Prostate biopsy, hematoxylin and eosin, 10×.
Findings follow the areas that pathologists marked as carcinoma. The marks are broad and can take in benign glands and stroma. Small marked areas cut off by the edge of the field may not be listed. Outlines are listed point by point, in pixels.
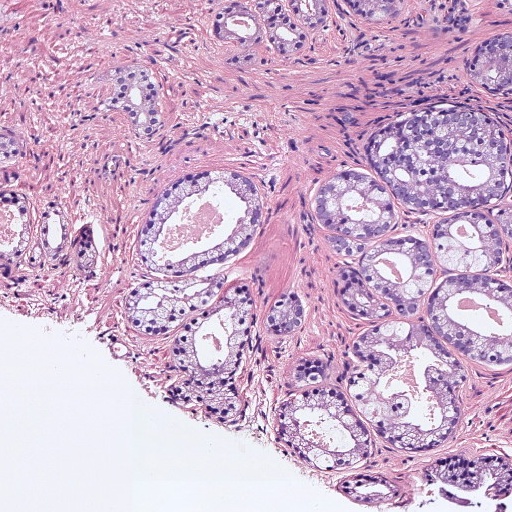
Adenocarcinoma of the prostate, Gleason pattern 3 in about 40% of the tissue.
Pattern 3:
146,184 121,240 129,271 118,292 118,327 136,348 160,352 172,375 205,395 240,394 267,371 253,287 266,277 262,257 269,238 284,234 301,244 328,245 318,256 331,271 333,304 356,339 338,377 288,396 271,418 280,455 304,474 337,479 378,462 386,447 429,452 453,445 469,430 480,398 511,384 511,330 505,329 511,263 489,274 448,277 408,226 401,203 367,165 344,162 317,171 294,206 282,203 253,171 227,160 171,169
208,37 224,50 271,55 289,66 319,55 315,38 336,21 392,31 407,26 412,15 408,0 218,0